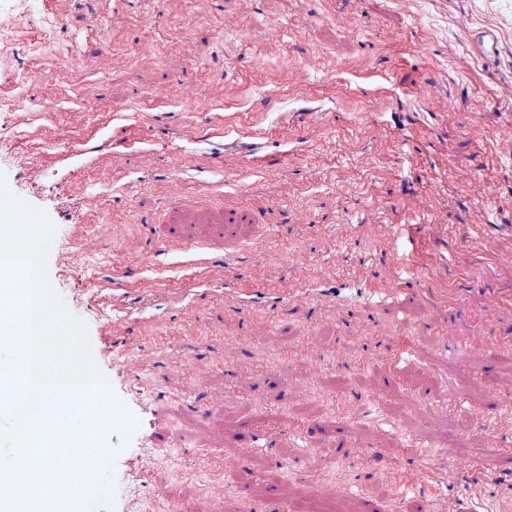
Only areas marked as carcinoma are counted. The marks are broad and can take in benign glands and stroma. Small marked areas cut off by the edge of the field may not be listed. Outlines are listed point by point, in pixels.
Prostate biopsy, hematoxylin and eosin, 10×.
Benign prostatic tissue; no carcinoma.